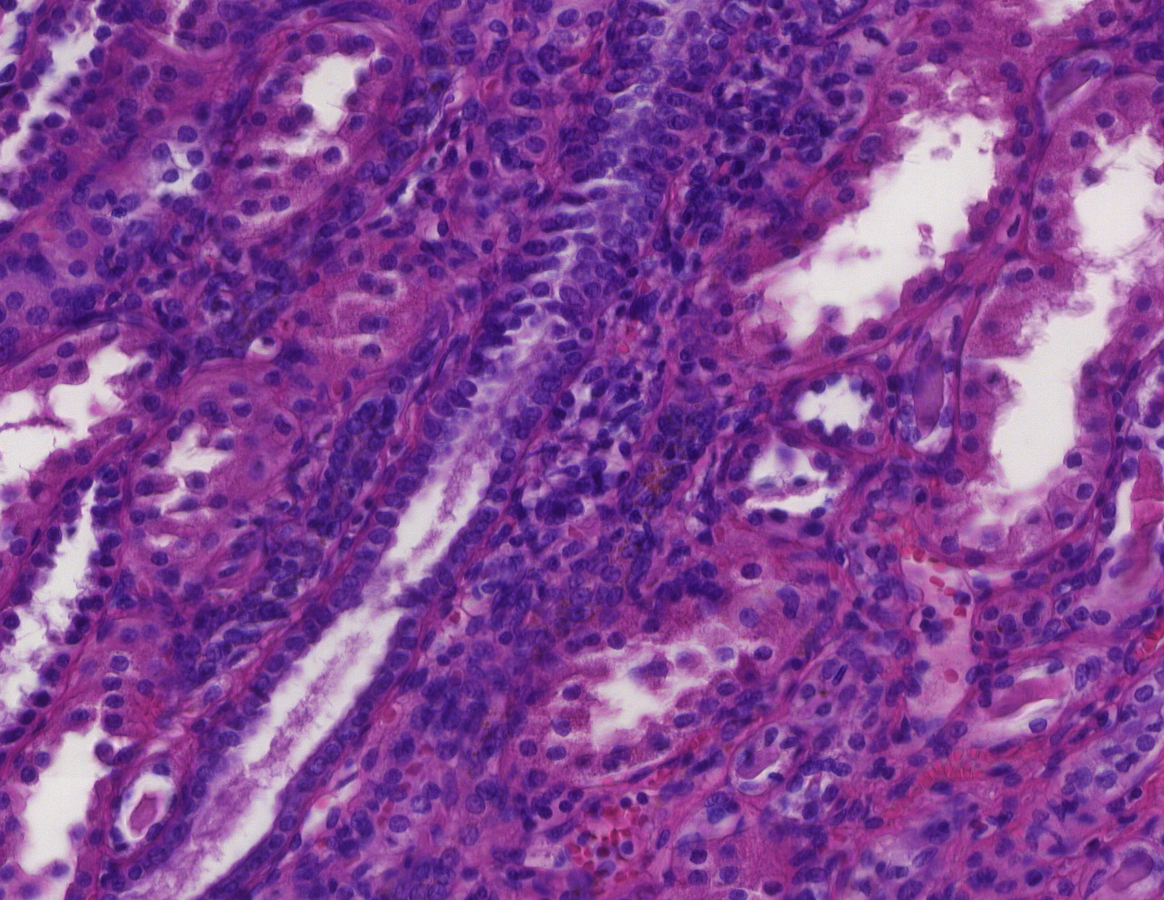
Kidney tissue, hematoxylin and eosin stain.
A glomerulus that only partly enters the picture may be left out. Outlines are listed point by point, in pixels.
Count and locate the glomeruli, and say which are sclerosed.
No glomeruli in this field.